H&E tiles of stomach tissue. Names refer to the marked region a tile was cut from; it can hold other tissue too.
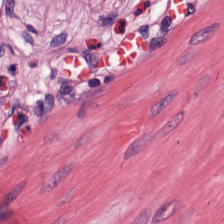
Tissue type: muscle.